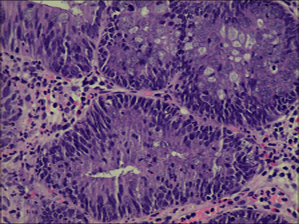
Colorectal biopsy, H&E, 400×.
Diagnosis: high-grade dysplasia (intraepithelial neoplasia).